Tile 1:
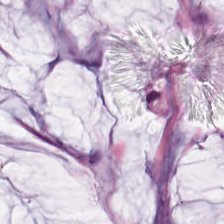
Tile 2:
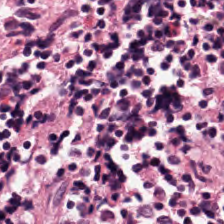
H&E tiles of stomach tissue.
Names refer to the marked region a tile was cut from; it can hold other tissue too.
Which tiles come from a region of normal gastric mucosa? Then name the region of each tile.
None of them.
Tile 1: mucin.
Tile 2: lymphocyte aggregate.